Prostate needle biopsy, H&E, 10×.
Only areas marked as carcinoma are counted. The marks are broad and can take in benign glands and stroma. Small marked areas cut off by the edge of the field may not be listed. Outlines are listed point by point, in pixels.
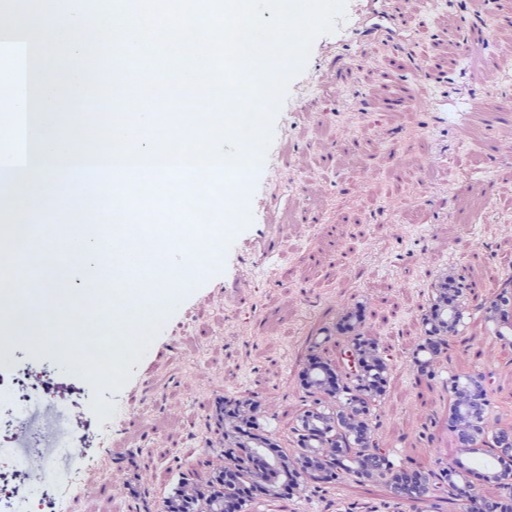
Adenocarcinoma of the prostate, Gleason pattern 4 in about 25% of the tissue.
Cribriform pattern: absent.
Pattern 4:
511,490 465,485 401,445 387,413 392,330 349,297 298,347 276,405 243,378 211,394 192,453 151,511 511,511